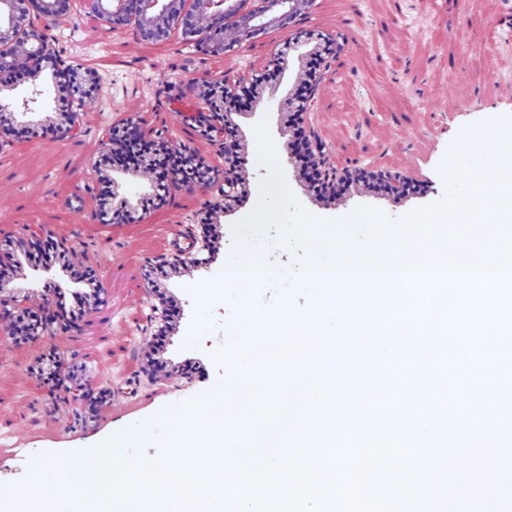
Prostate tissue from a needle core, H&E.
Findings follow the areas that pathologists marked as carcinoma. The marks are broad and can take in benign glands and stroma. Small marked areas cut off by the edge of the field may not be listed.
Adenocarcinoma of the prostate, Gleason pattern 3 in about 10% of the tissue.